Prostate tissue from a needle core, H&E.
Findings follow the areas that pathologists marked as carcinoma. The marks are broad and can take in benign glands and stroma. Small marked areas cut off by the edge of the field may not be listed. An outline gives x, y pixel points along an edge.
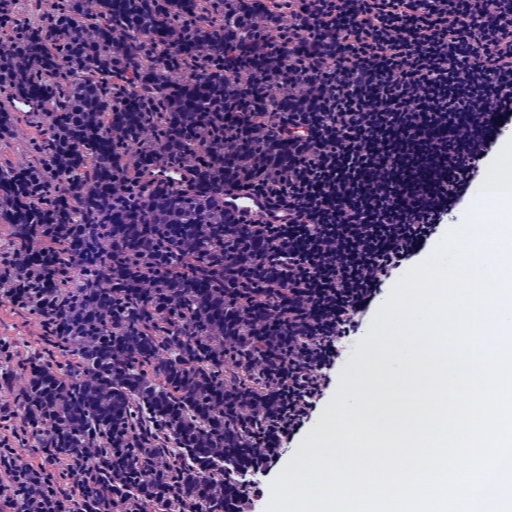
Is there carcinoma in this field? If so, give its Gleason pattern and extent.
Yes: adenocarcinoma of the prostate, Gleason pattern 5.
Pattern 5 in nearly all of the tissue.
Pattern 5:
(0, 0) (0, 511) (259, 511) (348, 339) (511, 135) (511, 0)